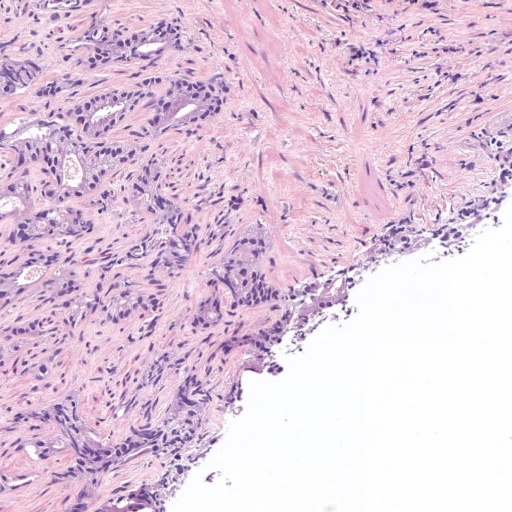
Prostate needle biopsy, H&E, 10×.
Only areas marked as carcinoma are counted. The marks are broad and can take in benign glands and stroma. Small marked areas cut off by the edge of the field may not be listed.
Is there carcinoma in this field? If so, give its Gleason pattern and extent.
Yes: prostatic adenocarcinoma, Gleason pattern 4.
Pattern 4 in about 65% of the tissue.
Cribriform pattern: absent.